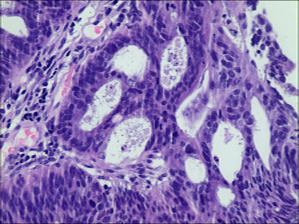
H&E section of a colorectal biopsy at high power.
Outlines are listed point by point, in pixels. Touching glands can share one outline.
Tumor:
72,0 0,0 0,83 28,67 59,27 68,27 76,12
0,183 0,223 298,223 298,115 266,78 294,64 256,0 131,0 129,34 74,74 54,134 113,163 160,152 173,190 101,186 68,158
Diagnosis: colorectal adenocarcinoma.